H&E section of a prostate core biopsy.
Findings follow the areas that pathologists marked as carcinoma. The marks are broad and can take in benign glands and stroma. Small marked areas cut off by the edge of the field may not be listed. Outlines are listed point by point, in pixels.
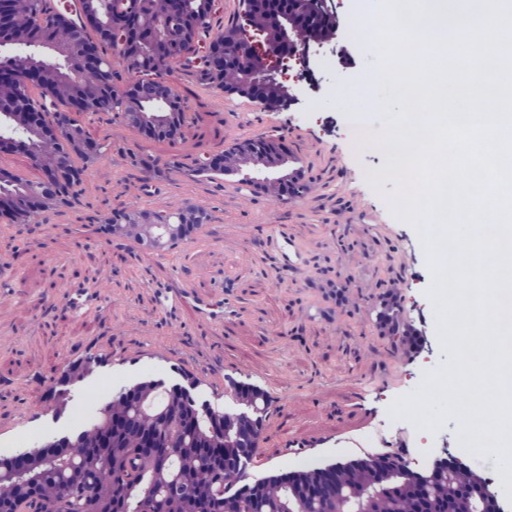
Adenocarcinoma of the prostate, Gleason pattern 4 in about 40% and pattern 3 in under 5% of the tissue.
There is a cribriform component.
Pattern 4:
(0, 458) (0, 511) (503, 511) (489, 478) (454, 452) (422, 468) (407, 448) (370, 443) (249, 477) (273, 408) (267, 393) (231, 383) (176, 384)
(0, 0) (0, 121) (7, 122) (7, 129) (0, 130) (0, 155) (27, 167) (42, 185) (0, 170) (0, 227) (20, 217) (60, 212) (65, 208) (63, 197) (75, 190) (72, 166) (23, 79) (44, 93) (50, 122) (85, 169) (98, 161) (127, 166) (133, 173) (130, 189) (145, 179) (172, 185) (169, 169) (191, 179) (213, 178) (273, 203) (301, 201) (312, 192) (305, 159) (285, 141) (244, 142) (202, 164) (174, 167) (135, 151) (114, 152) (129, 146) (126, 139) (115, 133) (100, 136) (69, 113) (98, 123) (121, 113) (117, 82) (145, 81) (195, 47) (217, 0)
(82, 233) (110, 234) (156, 252) (169, 252) (214, 221) (218, 209) (211, 202) (195, 202) (175, 212) (140, 211) (120, 196) (113, 209)
Pattern 3:
(132, 84) (120, 99) (125, 130) (138, 139) (154, 144) (167, 144) (175, 140) (188, 117) (185, 101) (180, 94) (155, 81)